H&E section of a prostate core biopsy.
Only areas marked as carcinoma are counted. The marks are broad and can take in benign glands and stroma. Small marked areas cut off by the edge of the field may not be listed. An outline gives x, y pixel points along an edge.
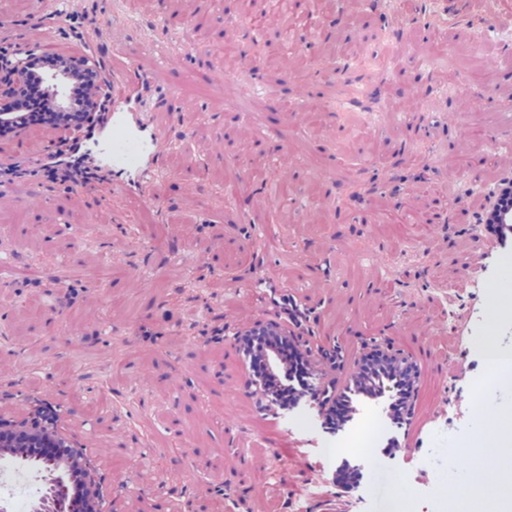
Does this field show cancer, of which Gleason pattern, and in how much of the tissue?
Benign prostatic tissue; no carcinoma.